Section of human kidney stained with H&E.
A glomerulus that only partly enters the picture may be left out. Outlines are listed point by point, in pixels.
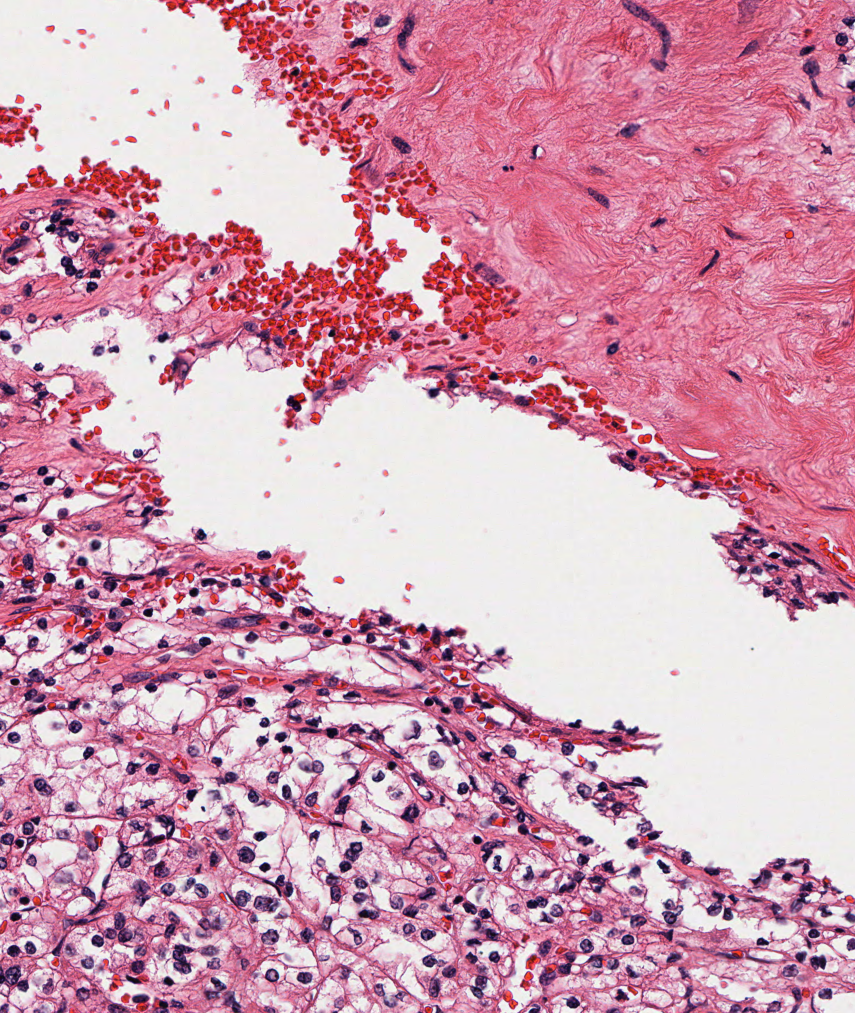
This field holds no glomerulus.